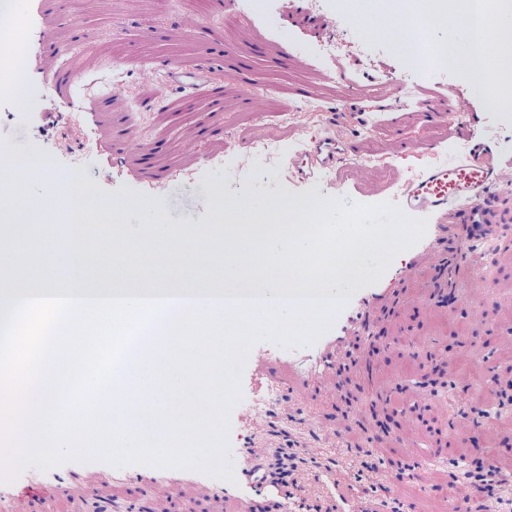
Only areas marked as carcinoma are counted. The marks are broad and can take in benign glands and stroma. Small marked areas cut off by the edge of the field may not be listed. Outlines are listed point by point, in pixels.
Prostate needle biopsy, H&E, 10×.
Benign prostatic tissue; no carcinoma.